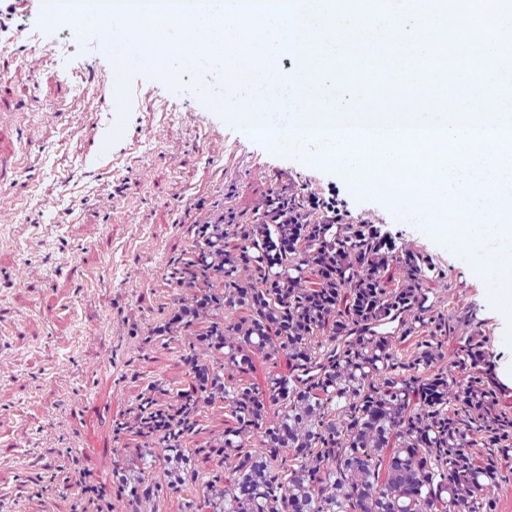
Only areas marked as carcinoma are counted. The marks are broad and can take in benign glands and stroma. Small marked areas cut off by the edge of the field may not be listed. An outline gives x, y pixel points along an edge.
Prostate tissue from a needle core, H&E.
Diagnosis: adenocarcinoma of the prostate
Gleason pattern 4: about 30% of the tissue
Gleason pattern 5: about 5% of the tissue
Cribriform pattern: absent.
Pattern 4:
109,425 117,511 487,511 500,493 470,427 415,418 419,374 384,334 292,367 249,325 213,328
Pattern 5:
424,288 413,282 394,293 380,288 377,283 366,282 355,297 352,291 341,286 331,270 319,266 318,277 325,288 321,293 306,293 289,302 277,302 267,293 258,293 239,302 224,302 219,297 197,297 175,307 169,315 150,326 144,333 143,342 152,344 184,332 197,320 237,312 256,320 270,334 275,346 287,355 293,355 312,344 326,330 329,341 336,341 380,320 404,314 421,300